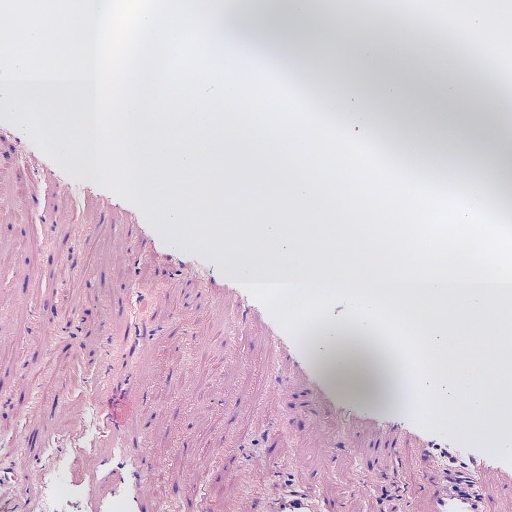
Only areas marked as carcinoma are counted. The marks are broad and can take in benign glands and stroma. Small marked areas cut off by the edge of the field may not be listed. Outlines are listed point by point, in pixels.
Prostate tissue from a needle core, H&E.
Benign prostatic tissue; no carcinoma.